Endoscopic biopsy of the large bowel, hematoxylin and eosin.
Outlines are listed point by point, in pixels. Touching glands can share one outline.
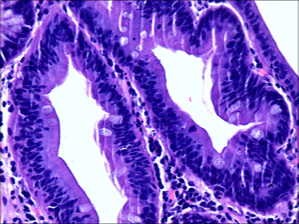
Glands:
32,0 0,2 0,67 5,60 18,53 29,39 33,23
22,59 15,139 32,178 60,208 59,223 155,223 148,162 81,32 63,22
69,1 131,69 157,127 209,187 231,187 241,205 259,210 287,192 289,166 275,153 290,130 287,105 255,82 230,13 210,11 195,29 181,0
235,0 236,4 243,14 251,21 251,25 254,29 256,37 259,40 260,45 264,50 263,54 266,58 271,60 274,63 275,73 281,77 291,88 292,86 289,83 286,72 282,65 275,60 275,57 263,39 262,33 258,30 258,24 256,22 257,17 249,8 249,5 246,2 246,0
The findings are those of low-grade intraepithelial neoplasia.